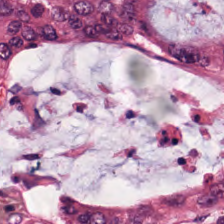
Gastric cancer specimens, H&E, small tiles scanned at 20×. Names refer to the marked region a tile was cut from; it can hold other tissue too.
Tissue type: mucus.
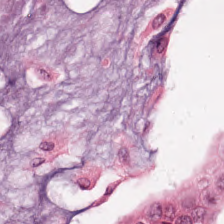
Tissue type: mucus.
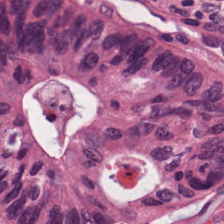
Tissue type: tumor epithelium.
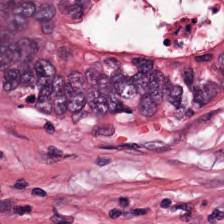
Tissue type: tumor epithelium.